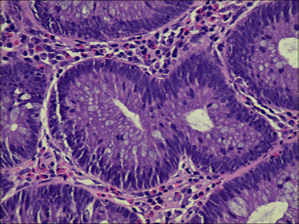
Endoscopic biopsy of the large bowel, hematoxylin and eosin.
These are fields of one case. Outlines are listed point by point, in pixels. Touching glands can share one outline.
Glands in the picture above:
(27, 61) (0, 67) (0, 166) (32, 158) (47, 78)
(0, 204) (0, 223) (134, 223) (137, 218) (125, 207) (94, 201) (88, 191) (64, 184) (24, 189)
(35, 7) (50, 32) (106, 39) (121, 31) (157, 28) (193, 0) (35, 0)
(278, 137) (261, 115) (248, 114) (206, 51) (193, 53) (164, 81) (120, 61) (86, 59) (50, 92) (55, 142) (77, 166) (127, 190) (164, 182) (184, 156) (203, 171) (233, 172)
(298, 140) (285, 143) (280, 157) (213, 192) (186, 223) (298, 223)
(273, 0) (251, 10) (231, 30) (225, 43) (228, 72) (259, 103) (298, 109) (298, 0)
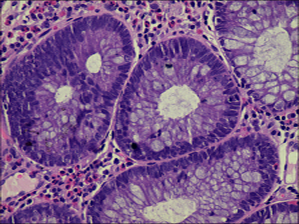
Glands in the picture above:
(110, 15) (75, 19) (0, 83) (11, 136) (33, 160) (64, 165) (101, 149) (134, 53) (128, 31)
(80, 222) (79, 218) (67, 205) (59, 207) (47, 203) (40, 203) (35, 206) (19, 210) (11, 214) (8, 218) (0, 220) (0, 223)
(274, 143) (252, 133) (177, 160) (131, 168) (93, 198) (87, 221) (229, 223) (262, 200) (270, 188) (277, 161)
(198, 41) (163, 41) (135, 66) (117, 111) (114, 135) (120, 149) (133, 158) (173, 156) (218, 141) (233, 128) (239, 106) (236, 89)
(218, 0) (213, 21) (221, 50) (242, 86) (274, 110) (298, 104) (298, 0)
(298, 205) (274, 203) (258, 210) (241, 223) (298, 223)
Impression: low-grade intraepithelial neoplasia.